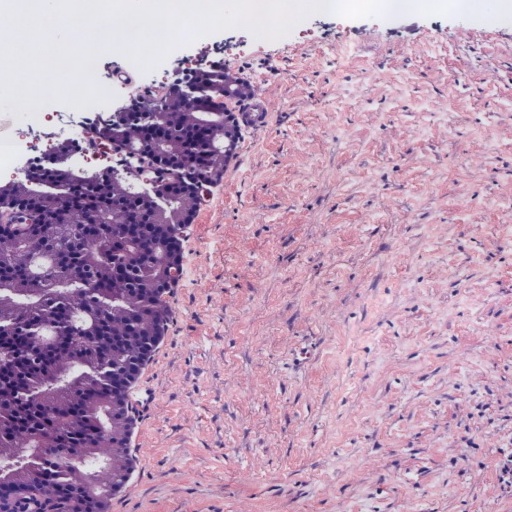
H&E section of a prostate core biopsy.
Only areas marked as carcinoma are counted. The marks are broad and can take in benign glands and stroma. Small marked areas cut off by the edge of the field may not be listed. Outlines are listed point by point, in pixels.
Prostatic adenocarcinoma, Gleason pattern 4 in about 30% of the tissue.
Cribriform glands are present.
Pattern 4:
244,74 170,80 0,191 0,511 102,511 128,480 184,249 269,125